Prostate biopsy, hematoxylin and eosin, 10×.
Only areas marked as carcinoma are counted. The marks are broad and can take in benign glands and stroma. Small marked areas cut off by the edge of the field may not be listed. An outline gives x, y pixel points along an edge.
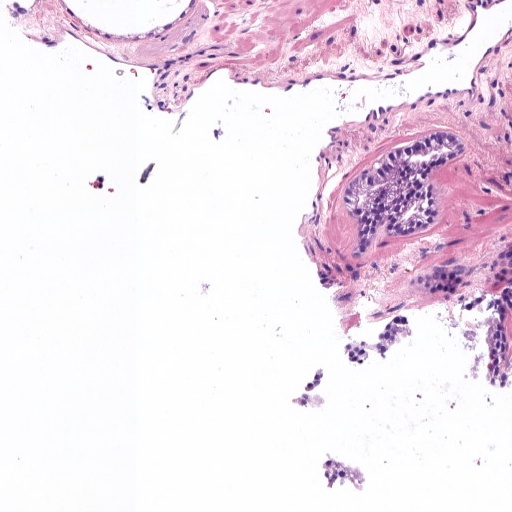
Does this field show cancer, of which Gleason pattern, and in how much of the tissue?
Yes: adenocarcinoma of the prostate, Gleason pattern 3.
Pattern 3 in under 5% of the tissue.
Pattern 3:
4,0 4,8 12,20 17,23 32,22 32,29 22,35 29,42 45,48 56,48 63,42 82,43 88,38 99,38 104,32 125,31 104,29 86,21 72,7 72,0